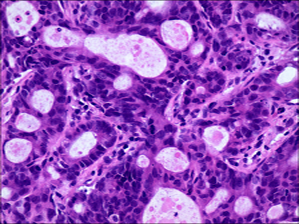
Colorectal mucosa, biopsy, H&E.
Impression: colorectal adenocarcinoma.